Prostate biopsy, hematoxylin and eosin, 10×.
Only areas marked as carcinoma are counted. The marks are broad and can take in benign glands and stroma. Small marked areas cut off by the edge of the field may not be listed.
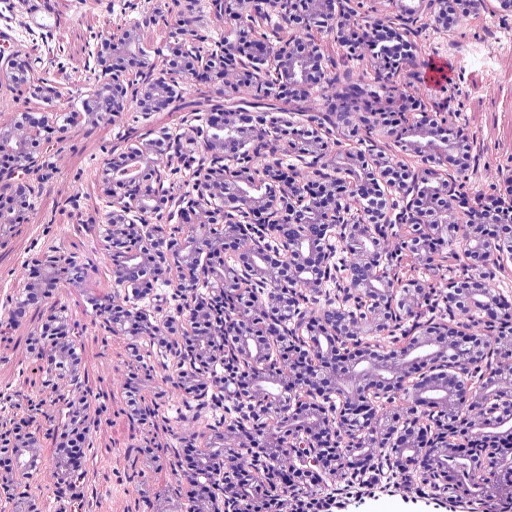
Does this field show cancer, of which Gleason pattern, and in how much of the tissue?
Yes: adenocarcinoma, Gleason pattern 4.
Pattern 4 in nearly all of the tissue.